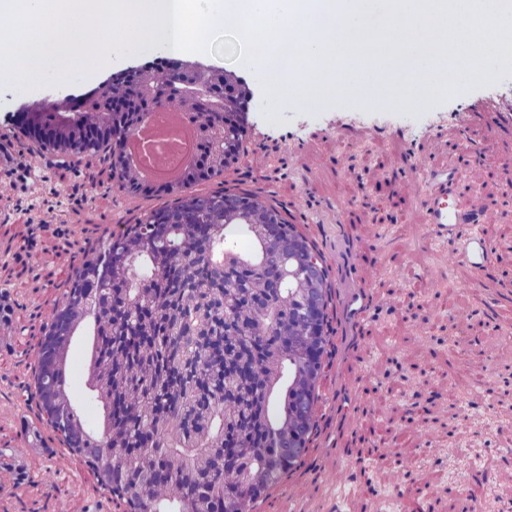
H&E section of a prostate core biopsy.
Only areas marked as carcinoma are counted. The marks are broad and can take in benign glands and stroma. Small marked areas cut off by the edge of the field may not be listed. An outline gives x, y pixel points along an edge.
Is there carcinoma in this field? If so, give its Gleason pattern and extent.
Yes: adenocarcinoma of the prostate, Gleason pattern 4.
Pattern 4 in about 35% of the tissue.
There is a cribriform component.
Pattern 4:
243,195 200,193 108,233 44,334 44,419 125,511 247,511 305,445 325,280 289,224